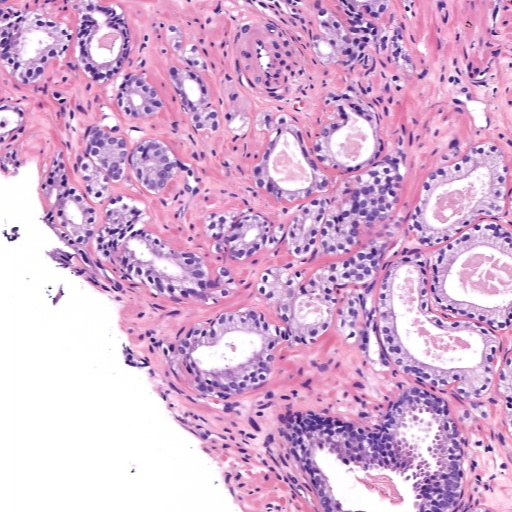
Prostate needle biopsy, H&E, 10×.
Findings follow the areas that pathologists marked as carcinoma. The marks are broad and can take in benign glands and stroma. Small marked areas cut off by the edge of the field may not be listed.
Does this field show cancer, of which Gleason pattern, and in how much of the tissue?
Yes: prostatic adenocarcinoma, Gleason pattern 3.
Pattern 3 in about 25% of the tissue.